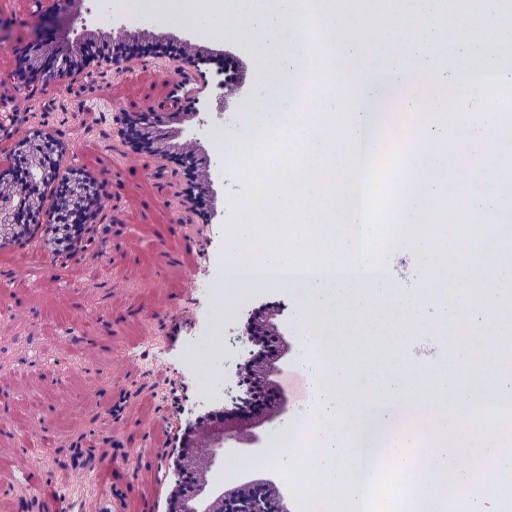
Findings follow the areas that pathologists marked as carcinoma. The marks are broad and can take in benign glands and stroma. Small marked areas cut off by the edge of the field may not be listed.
Prostate needle biopsy, H&E, 10×.
Benign prostatic tissue; no carcinoma.